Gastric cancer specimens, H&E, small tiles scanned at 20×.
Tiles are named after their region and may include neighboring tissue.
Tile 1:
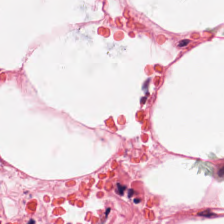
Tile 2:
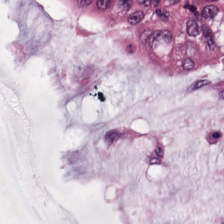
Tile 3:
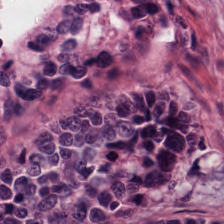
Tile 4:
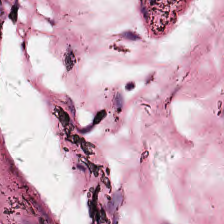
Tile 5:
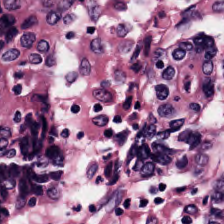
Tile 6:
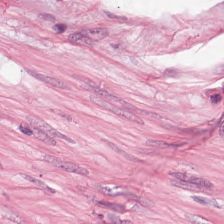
Tile 1: adipose tissue.
Tile 2: mucus.
Tile 3: tumor epithelium.
Tile 4: mucus.
Tile 5: tumor epithelium.
Tile 6: muscle.